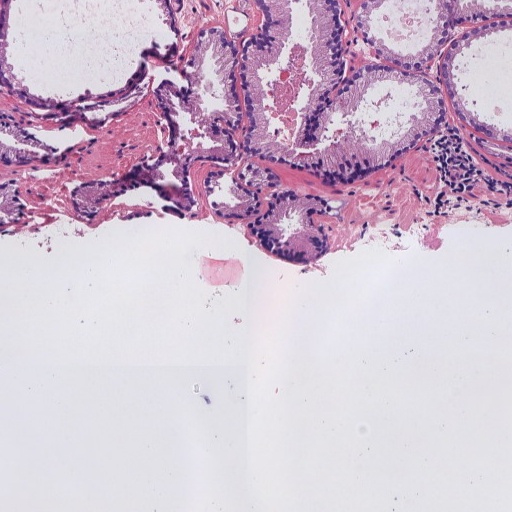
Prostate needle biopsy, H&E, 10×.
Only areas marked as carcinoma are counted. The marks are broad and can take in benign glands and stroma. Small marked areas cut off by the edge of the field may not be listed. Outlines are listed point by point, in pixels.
Adenocarcinoma of the prostate, Gleason pattern 3 in about 85% of the tissue.
Pattern 3:
0,0 0,232 143,210 191,214 268,259 310,269 333,256 335,192 395,166 443,120 466,153 511,178 505,109 497,102 482,116 470,85 486,46 511,48 511,0 246,0 252,26 240,32 186,22 181,0 134,0 153,6 160,32 120,84 74,94 35,91 17,72 17,0